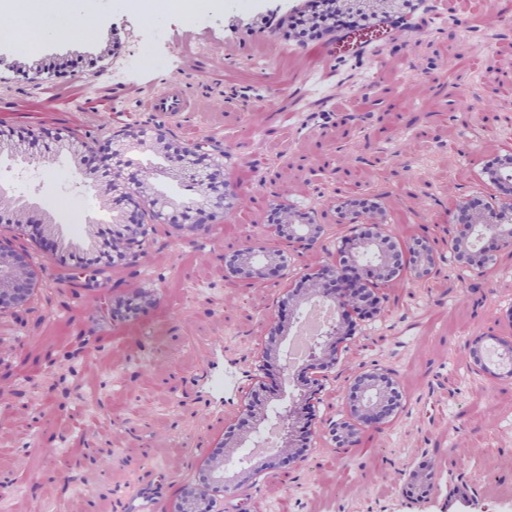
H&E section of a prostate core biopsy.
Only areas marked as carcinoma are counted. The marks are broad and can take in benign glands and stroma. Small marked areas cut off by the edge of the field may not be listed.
Prostatic adenocarcinoma, Gleason pattern 3 in about 25% of the tissue.